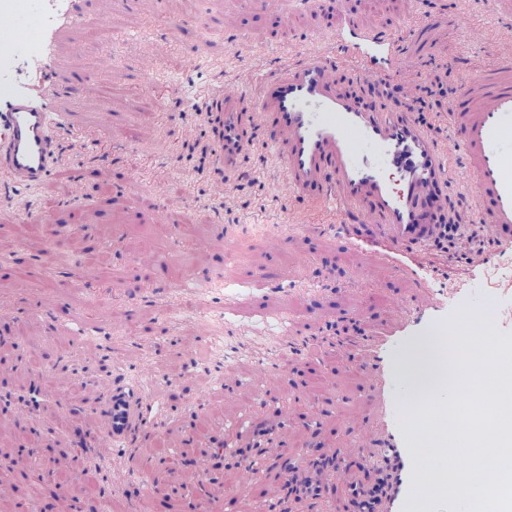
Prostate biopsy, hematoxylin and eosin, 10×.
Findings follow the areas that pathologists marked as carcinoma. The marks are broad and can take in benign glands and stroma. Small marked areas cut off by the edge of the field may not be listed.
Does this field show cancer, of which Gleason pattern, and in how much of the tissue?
Benign prostatic tissue; no carcinoma.